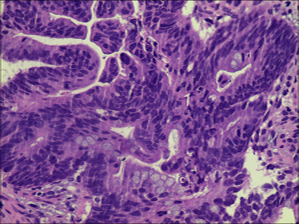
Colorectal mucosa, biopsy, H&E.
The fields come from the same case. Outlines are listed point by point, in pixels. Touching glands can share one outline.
Tumor in the picture above:
5,0 0,56 51,65 0,88 10,183 81,181 95,196 84,223 229,218 247,143 295,48 284,20 251,11 202,42 181,12 187,0 139,0 137,12 131,0
298,185 288,182 281,185 274,194 266,198 261,194 241,198 241,204 235,211 232,223 261,223 264,218 270,215 274,206 278,205 284,198 298,193
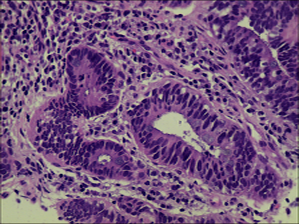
Tumor in the picture above:
71,49 66,59 66,89 52,97 40,112 34,132 35,144 39,150 63,157 67,163 79,164 105,177 125,178 132,174 134,163 123,147 110,140 82,142 71,132 71,116 100,114 118,100 112,89 114,78 104,58 92,49
61,206 69,223 181,223 182,221 180,215 169,213 129,196 67,200
128,111 139,149 153,153 159,164 189,168 193,177 237,196 261,200 270,192 273,170 242,132 228,131 208,115 187,86 156,88
213,0 208,19 233,47 245,76 279,114 298,123 298,0
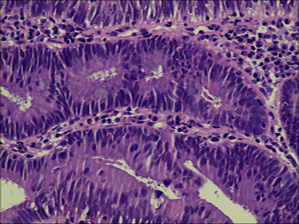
Tumor in the picture above:
0,0 0,18 13,14 23,19 32,16 58,20 72,17 79,27 93,23 104,26 123,18 128,21 157,17 160,21 185,19 194,14 212,19 232,12 242,16 254,12 298,11 298,0
269,124 266,108 231,66 195,44 178,46 155,35 139,37 135,46 119,40 77,50 43,43 25,51 0,48 0,132 10,140 43,134 63,118 126,105 181,110 254,137
0,147 0,178 26,195 0,223 232,223 198,196 208,179 257,223 298,223 298,178 254,145 125,125 36,158
297,74 288,79 283,85 279,117 286,131 289,143 294,148 295,152 298,154
The findings are those of adenocarcinoma.